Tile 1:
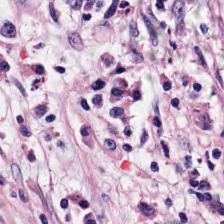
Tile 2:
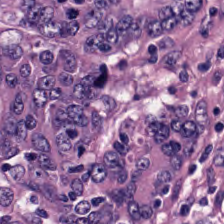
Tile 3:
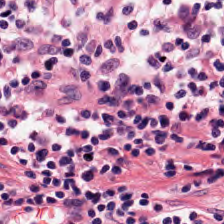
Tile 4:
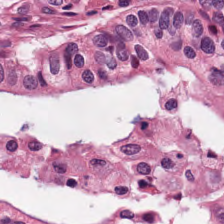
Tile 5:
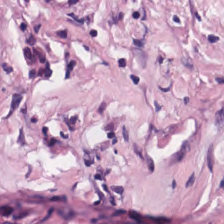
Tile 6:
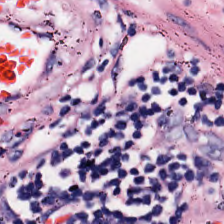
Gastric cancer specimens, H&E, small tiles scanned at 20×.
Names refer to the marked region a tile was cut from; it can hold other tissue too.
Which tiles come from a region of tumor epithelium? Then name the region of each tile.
Tiles 2 and 4.
Tile 1: stroma.
Tile 2: tumor epithelium.
Tile 3: lymphocyte aggregate.
Tile 4: tumor epithelium.
Tile 5: stroma.
Tile 6: lymphocyte aggregate.